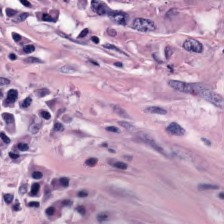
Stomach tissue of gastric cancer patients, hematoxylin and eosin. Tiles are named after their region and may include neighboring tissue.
Region of stroma.
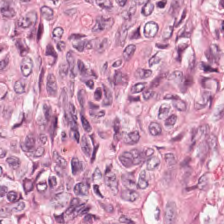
Region of tumor epithelium.